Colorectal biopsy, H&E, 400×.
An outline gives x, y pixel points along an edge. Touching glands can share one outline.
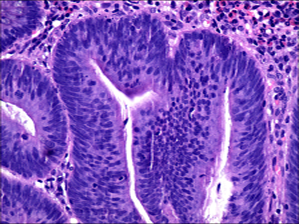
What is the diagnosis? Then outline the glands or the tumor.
High-grade dysplasia (intraepithelial neoplasia).
Glands:
36,0 0,0 0,52 17,37 34,33 41,24
0,59 0,168 40,176 64,158 60,106 48,79 29,62
0,175 0,223 66,223 63,209 50,202 39,188
70,25 57,43 53,78 75,136 69,197 78,223 145,223 129,196 123,116 96,67 127,95 150,92 132,104 136,195 153,223 204,223 225,87 232,123 224,171 233,188 221,223 265,223 266,121 254,62 208,30 185,34 169,58 163,28 144,14
298,98 295,98 294,123 287,147 287,176 283,189 283,211 287,216 287,223 298,223